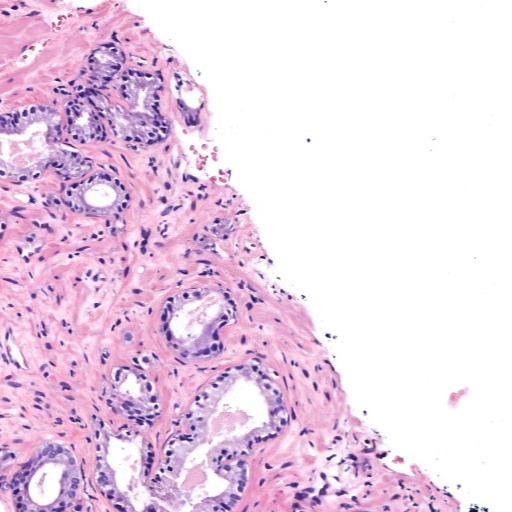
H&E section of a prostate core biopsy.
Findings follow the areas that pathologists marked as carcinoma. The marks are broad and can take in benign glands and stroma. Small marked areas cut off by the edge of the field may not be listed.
Diagnosis: prostatic adenocarcinoma
Gleason pattern 3: about 35% of the tissue